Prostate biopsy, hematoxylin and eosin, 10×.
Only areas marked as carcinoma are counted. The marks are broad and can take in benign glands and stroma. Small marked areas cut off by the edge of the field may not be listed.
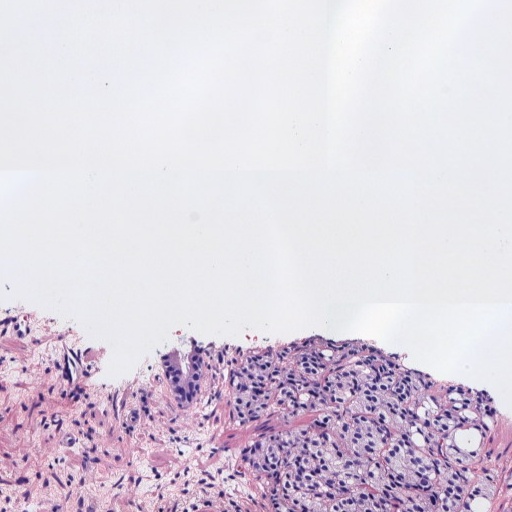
Adenocarcinoma of the prostate, Gleason pattern 4 in about 50% of the tissue.